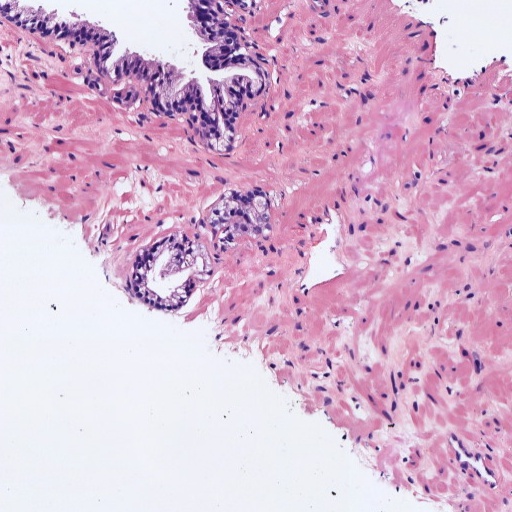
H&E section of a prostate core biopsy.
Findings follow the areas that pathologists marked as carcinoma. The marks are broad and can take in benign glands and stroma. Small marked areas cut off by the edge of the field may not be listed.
No carcinoma. Benign prostate.